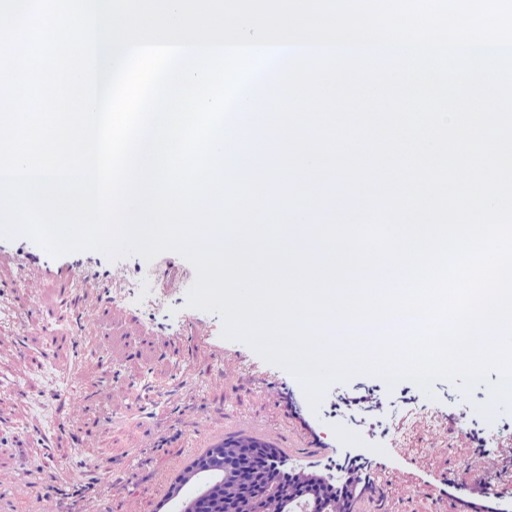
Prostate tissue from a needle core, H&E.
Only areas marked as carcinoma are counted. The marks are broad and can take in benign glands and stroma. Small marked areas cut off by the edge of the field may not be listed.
Prostatic adenocarcinoma, Gleason pattern 4 in about 15% of the tissue.